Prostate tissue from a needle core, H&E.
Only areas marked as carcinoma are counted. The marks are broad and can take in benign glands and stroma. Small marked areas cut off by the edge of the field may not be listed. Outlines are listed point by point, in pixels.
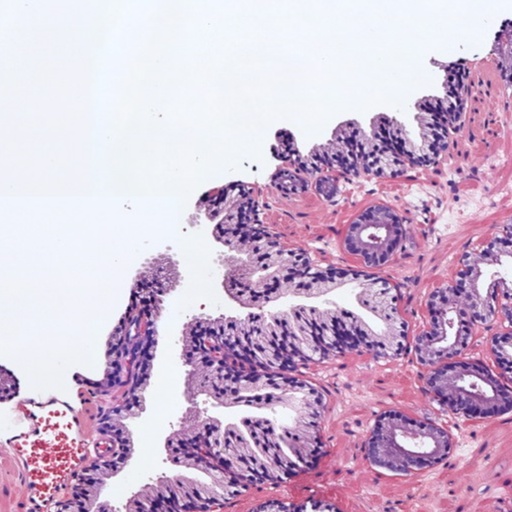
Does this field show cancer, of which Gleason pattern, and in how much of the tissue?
Yes: adenocarcinoma of the prostate, Gleason pattern 3.
Pattern 3 in about 15% of the tissue.
Pattern 3:
511,148 502,211 430,296 400,382 378,400 363,431 369,467 399,481 448,477 511,434 511,376 480,343 511,314 511,275 504,274 504,261 511,260